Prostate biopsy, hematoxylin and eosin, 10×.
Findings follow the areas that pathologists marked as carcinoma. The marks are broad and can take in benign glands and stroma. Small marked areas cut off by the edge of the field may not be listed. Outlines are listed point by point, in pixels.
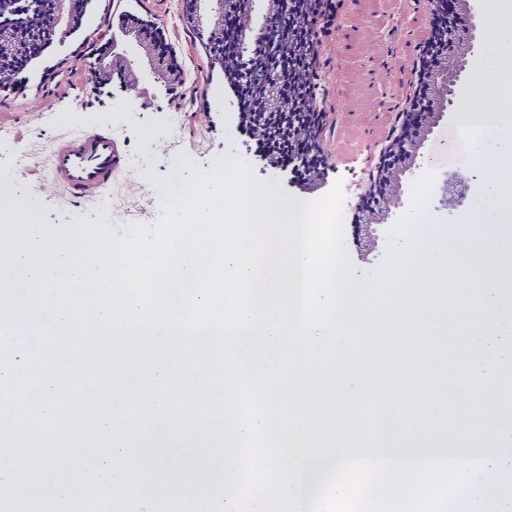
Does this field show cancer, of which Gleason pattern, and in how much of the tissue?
No carcinoma. Benign prostate.